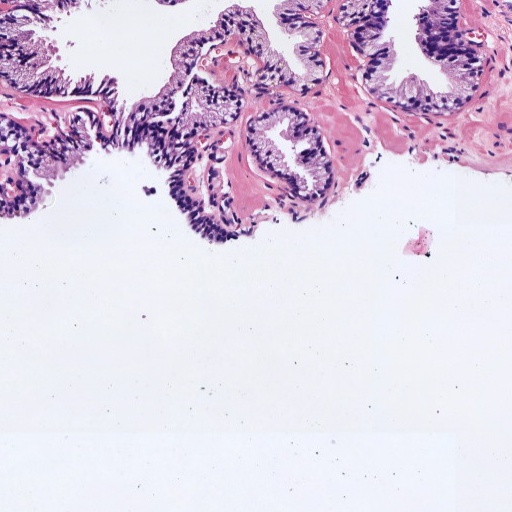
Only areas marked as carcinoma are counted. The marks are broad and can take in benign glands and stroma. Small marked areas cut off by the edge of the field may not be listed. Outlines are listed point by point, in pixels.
Prostate biopsy, hematoxylin and eosin, 10×.
Benign prostatic tissue; no carcinoma.